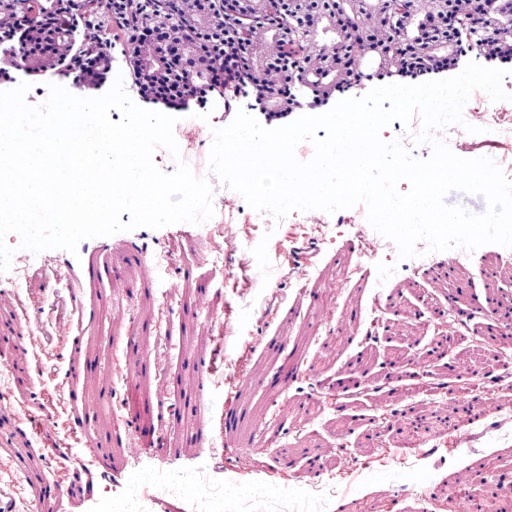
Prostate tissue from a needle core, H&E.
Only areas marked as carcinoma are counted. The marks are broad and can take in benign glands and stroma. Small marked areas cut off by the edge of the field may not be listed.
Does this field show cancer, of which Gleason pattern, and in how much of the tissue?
Yes: adenocarcinoma of the prostate, Gleason pattern 4.
Pattern 4 in about 25% of the tissue.
Cribriform pattern: absent.